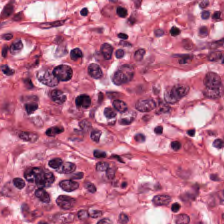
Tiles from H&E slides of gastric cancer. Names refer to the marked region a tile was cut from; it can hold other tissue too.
Tumor epithelium.
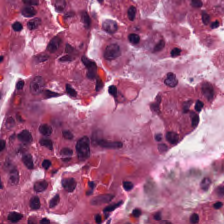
Tumor epithelium.